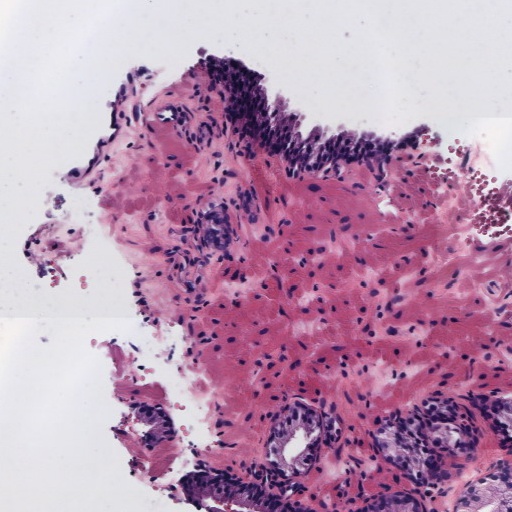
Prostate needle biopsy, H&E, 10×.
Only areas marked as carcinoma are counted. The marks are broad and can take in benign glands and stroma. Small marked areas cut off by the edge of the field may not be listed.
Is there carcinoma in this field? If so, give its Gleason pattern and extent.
Benign prostatic tissue; no carcinoma.